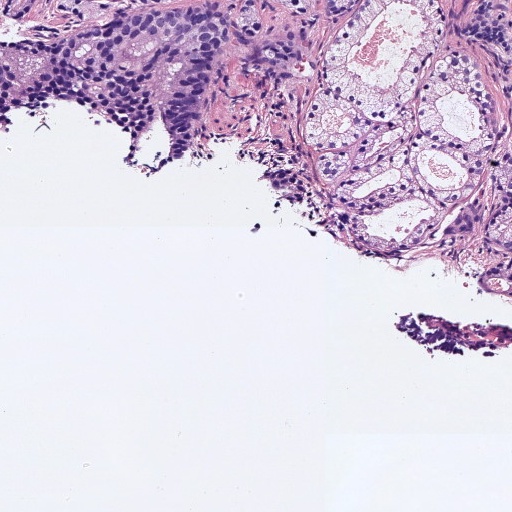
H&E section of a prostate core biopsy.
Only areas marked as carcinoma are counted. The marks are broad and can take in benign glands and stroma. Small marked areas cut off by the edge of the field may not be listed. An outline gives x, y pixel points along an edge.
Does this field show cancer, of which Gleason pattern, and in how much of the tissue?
Yes: adenocarcinoma, Gleason pattern 3.
Pattern 3 in about 35% of the tissue.
Pattern 3:
364,0 314,64 296,138 309,177 356,244 380,257 413,255 483,183 505,118 484,72 454,47 444,0